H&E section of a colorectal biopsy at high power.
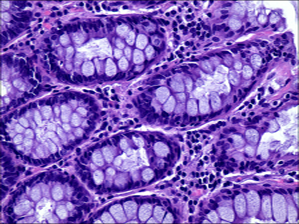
Diagnosis: normal mucosa.